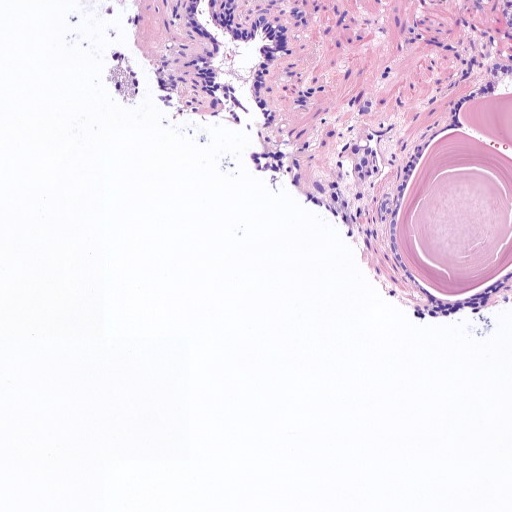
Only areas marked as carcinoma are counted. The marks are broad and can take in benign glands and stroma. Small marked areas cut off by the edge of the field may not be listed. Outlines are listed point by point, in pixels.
Prostate needle biopsy, H&E, 10×.
Adenocarcinoma of the prostate, Gleason pattern 3 in under 5% of the tissue.
Pattern 3:
481,0 483,32 496,47 511,48 511,0